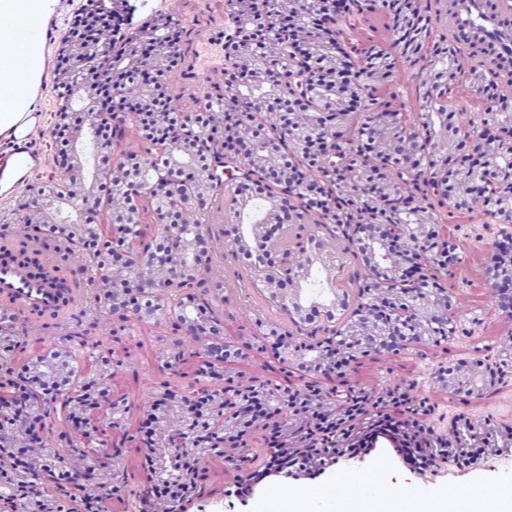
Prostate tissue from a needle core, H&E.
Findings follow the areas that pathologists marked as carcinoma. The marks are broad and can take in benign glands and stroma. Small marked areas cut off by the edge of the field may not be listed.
Prostatic adenocarcinoma, Gleason pattern 4 in nearly all of the tissue.
Cribriform pattern: absent.